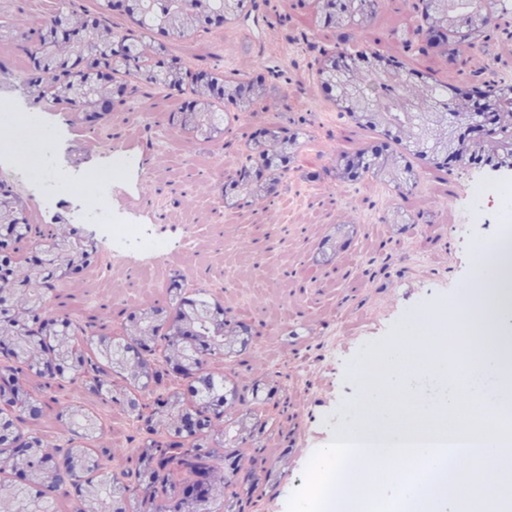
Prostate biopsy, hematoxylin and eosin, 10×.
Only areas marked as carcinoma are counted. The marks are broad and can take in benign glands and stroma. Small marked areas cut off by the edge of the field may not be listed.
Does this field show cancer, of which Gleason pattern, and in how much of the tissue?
Yes: adenocarcinoma of the prostate, Gleason pattern 4.
Pattern 4 in about 65% of the tissue.
No cribriform glands.